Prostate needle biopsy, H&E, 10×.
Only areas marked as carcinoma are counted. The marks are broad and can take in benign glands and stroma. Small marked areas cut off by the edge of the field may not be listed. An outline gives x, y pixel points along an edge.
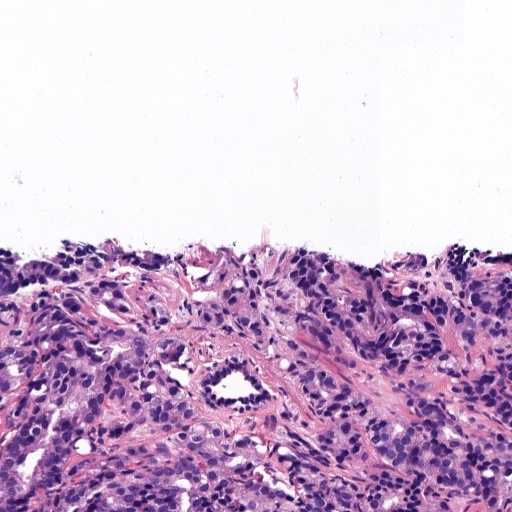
Prostatic adenocarcinoma, Gleason pattern 4 in about 15% of the tissue.
No cribriform glands.
Pattern 4:
138,330 93,336 43,304 30,313 20,344 0,349 0,511 30,511 59,490 69,446 90,429 114,379 148,356